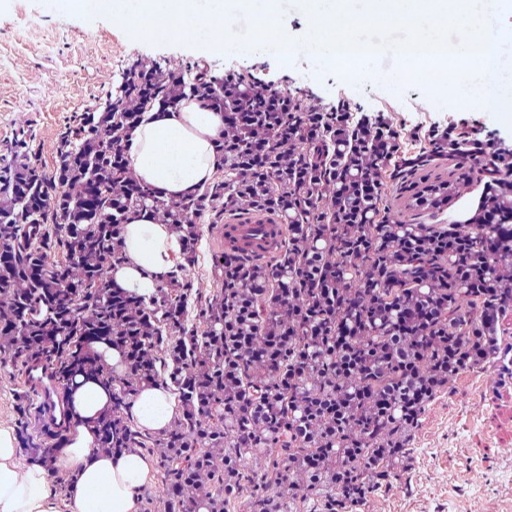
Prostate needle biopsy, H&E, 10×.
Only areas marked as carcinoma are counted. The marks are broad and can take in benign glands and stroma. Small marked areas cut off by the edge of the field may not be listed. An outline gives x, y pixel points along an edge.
Adenocarcinoma of the prostate, Gleason pattern 5 in about 60% of the tissue.
Pattern 5:
(146, 65) (124, 79) (53, 166) (42, 172) (12, 162) (0, 167) (0, 367) (29, 352) (66, 372) (87, 363) (94, 341) (117, 329) (120, 228) (145, 200) (128, 166) (127, 140) (155, 92) (155, 73)
(231, 67) (212, 82) (235, 134) (209, 212) (273, 217) (287, 248) (270, 266) (229, 254) (217, 263) (162, 448) (159, 505) (341, 511) (404, 475) (472, 386) (511, 358) (511, 175) (487, 182) (461, 217) (389, 235) (372, 218) (406, 147) (396, 110) (340, 88) (327, 99) (286, 71)